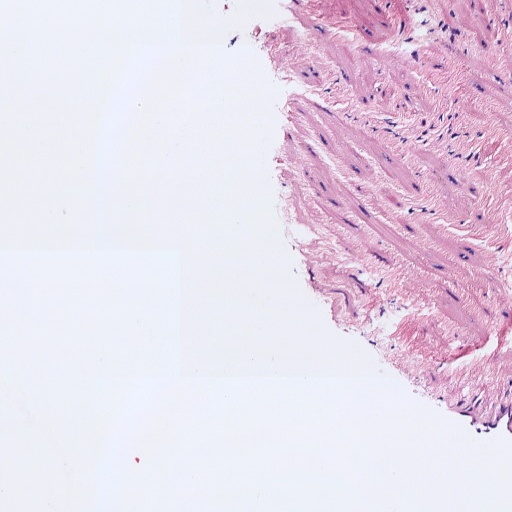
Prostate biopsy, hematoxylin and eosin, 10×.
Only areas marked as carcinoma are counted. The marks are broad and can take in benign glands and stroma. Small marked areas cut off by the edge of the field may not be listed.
Benign prostatic tissue; no carcinoma.